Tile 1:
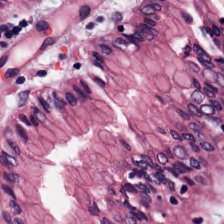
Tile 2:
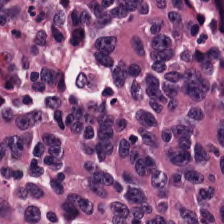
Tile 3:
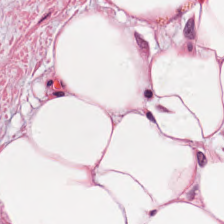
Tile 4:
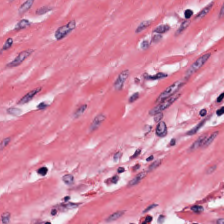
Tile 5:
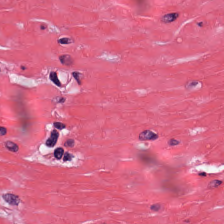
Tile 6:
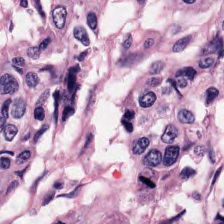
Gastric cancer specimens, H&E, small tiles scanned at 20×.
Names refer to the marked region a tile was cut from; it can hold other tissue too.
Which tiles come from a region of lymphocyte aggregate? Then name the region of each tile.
None of them.
Tile 1: normal mucosa.
Tile 2: tumor epithelium.
Tile 3: adipose tissue.
Tile 4: muscle.
Tile 5: muscle.
Tile 6: tumor epithelium.